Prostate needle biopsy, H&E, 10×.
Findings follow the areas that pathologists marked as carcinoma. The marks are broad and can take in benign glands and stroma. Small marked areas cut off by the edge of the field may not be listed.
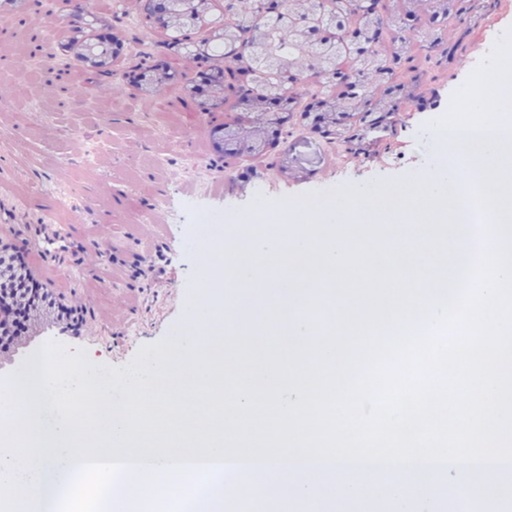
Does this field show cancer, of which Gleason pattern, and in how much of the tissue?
Yes: adenocarcinoma, Gleason pattern 4.
Pattern 4 in about 50% of the tissue.